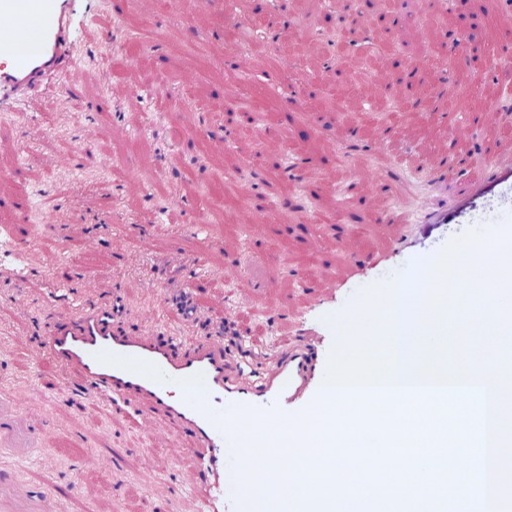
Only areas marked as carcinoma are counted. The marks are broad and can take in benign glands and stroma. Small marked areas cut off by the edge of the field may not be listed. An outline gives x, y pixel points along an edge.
Prostate biopsy, hematoxylin and eosin, 10×.
No carcinoma. Benign prostate.